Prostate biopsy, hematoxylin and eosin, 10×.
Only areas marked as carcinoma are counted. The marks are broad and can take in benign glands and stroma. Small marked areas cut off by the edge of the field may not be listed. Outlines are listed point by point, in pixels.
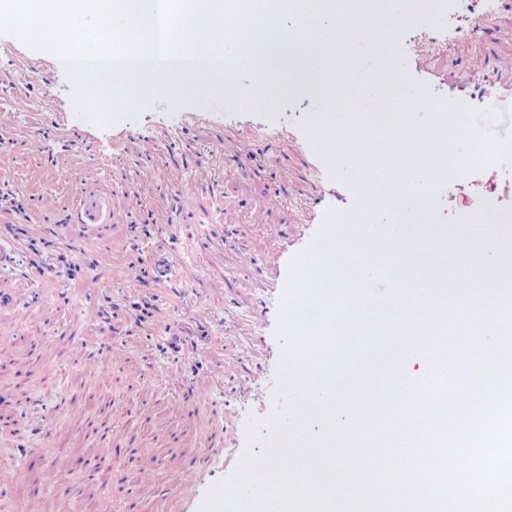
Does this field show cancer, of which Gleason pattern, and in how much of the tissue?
Yes: adenocarcinoma, Gleason pattern 5.
Pattern 5 in about 15% of the tissue.
Pattern 5:
0,175 0,211 11,210 18,218 17,223 12,219 0,219 0,227 8,235 8,242 0,244 0,263 5,264 16,258 38,278 46,280 53,274 59,274 74,283 75,289 88,280 99,291 91,295 84,291 77,296 77,301 95,305 92,316 94,330 111,331 123,339 131,339 133,326 145,335 163,368 184,369 194,375 197,381 202,379 200,378 212,368 212,363 204,356 203,343 211,339 212,332 206,320 197,316 177,319 161,303 166,297 158,291 161,289 185,301 187,295 173,281 175,267 169,257 163,253 150,255 145,247 155,239 152,226 158,218 158,211 152,204 145,210 148,205 145,191 141,187 133,189 135,207 127,207 124,216 125,246 134,254 125,265 132,271 128,283 139,294 137,299 124,302 115,298 106,283 108,274 100,269 100,259 96,254 62,234 76,226 79,217 74,213 55,215 38,210 31,213 17,194 13,182 7,176